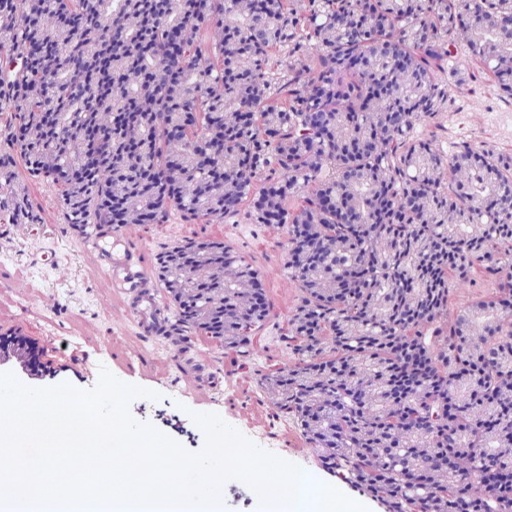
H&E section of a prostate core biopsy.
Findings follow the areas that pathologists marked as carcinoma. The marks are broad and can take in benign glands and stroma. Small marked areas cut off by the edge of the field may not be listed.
Prostatic adenocarcinoma, Gleason pattern 4 in about 85% of the tissue.
No cribriform glands.